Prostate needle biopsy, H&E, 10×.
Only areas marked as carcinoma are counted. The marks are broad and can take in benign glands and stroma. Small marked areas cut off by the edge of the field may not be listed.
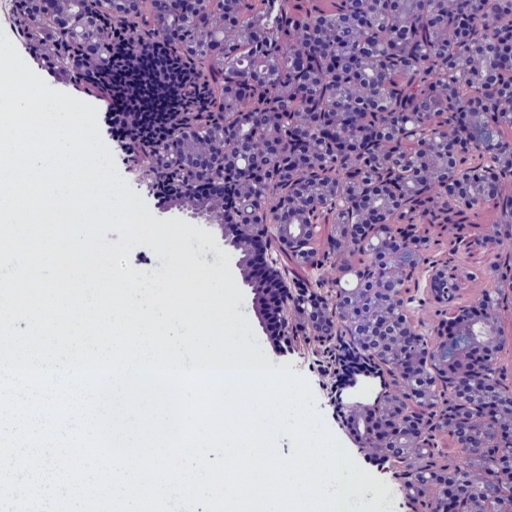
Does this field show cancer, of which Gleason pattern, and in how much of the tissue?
Yes: prostatic adenocarcinoma, Gleason pattern 4.
Pattern 4 in about 75% of the tissue.